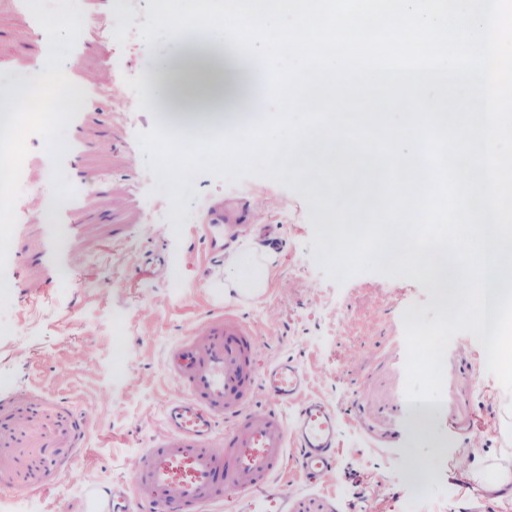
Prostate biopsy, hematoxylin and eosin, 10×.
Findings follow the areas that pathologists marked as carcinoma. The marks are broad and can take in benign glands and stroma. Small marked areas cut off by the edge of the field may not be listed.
Benign prostatic tissue; no carcinoma.